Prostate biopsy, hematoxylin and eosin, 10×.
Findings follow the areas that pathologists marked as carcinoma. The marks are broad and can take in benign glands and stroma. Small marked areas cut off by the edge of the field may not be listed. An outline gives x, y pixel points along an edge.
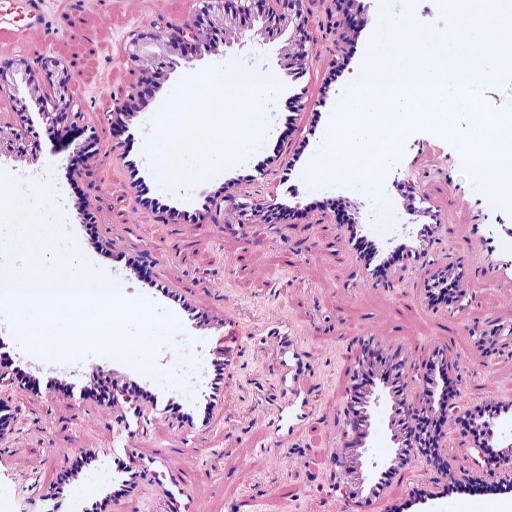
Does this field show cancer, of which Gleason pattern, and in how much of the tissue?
Benign prostatic tissue; no carcinoma.